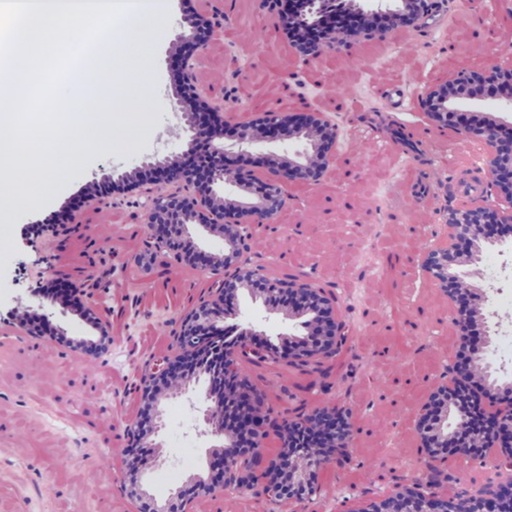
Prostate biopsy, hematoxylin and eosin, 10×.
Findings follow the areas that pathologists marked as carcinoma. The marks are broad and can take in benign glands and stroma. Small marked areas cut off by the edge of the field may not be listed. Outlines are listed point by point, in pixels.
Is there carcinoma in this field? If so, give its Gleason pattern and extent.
Benign prostatic tissue; no carcinoma.